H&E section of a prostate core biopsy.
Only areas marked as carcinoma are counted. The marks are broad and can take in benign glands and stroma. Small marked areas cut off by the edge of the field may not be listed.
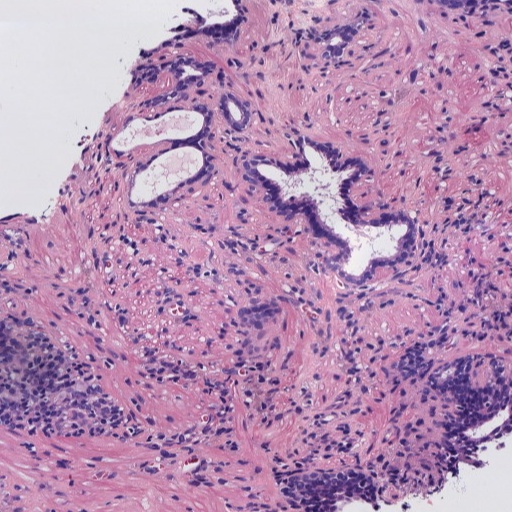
No carcinoma. Benign prostate.